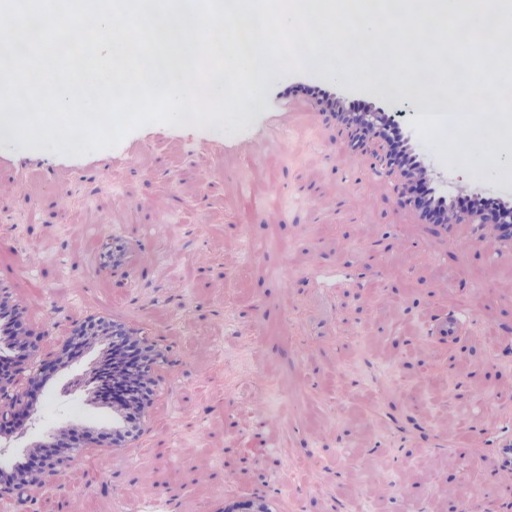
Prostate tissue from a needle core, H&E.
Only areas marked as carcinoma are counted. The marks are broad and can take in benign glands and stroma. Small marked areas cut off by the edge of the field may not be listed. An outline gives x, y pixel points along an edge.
No carcinoma. Benign prostate.